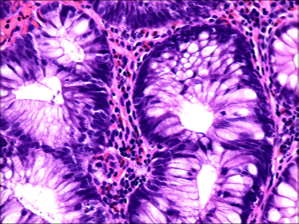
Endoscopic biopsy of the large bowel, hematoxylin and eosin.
Impression: low-grade intraepithelial neoplasia.